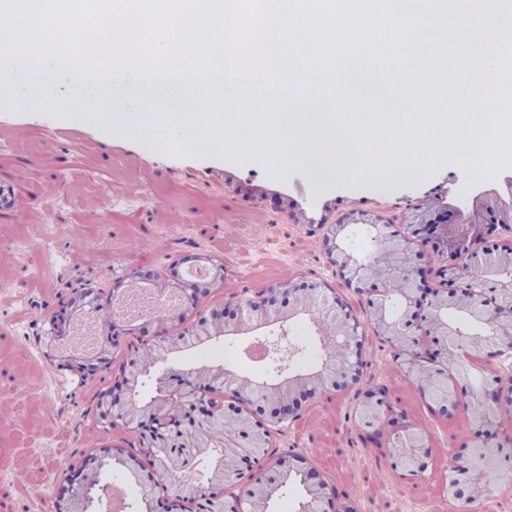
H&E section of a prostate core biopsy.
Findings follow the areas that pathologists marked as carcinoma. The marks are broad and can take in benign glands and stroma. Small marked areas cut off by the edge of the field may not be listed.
Prostatic adenocarcinoma, Gleason pattern 3 in about 70% of the tissue.